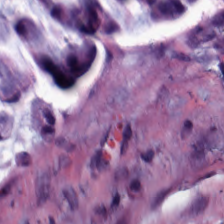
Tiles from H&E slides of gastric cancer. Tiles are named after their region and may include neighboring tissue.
Region of tumor epithelium.
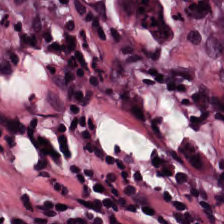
Region of tumor epithelium.